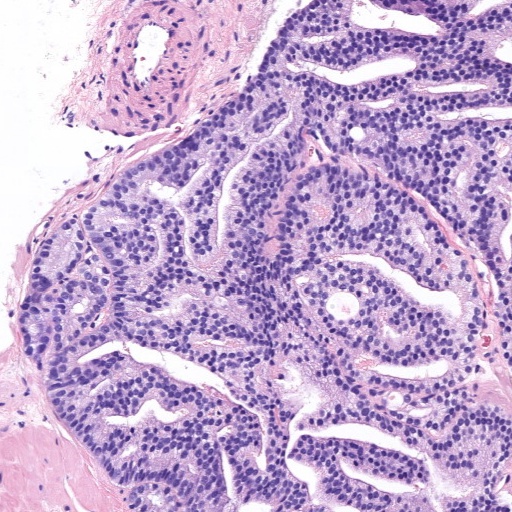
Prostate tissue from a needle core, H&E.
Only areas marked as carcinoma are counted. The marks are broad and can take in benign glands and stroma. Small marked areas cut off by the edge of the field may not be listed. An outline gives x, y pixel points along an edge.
Diagnosis: adenocarcinoma
Gleason pattern 4: about 85% of the tissue
Cribriform glands are present.
Pattern 4:
315,2 38,244 24,349 137,511 511,511 511,423 477,389 511,335 511,0